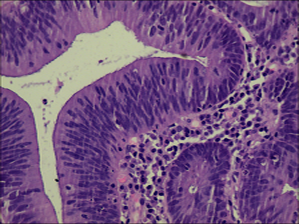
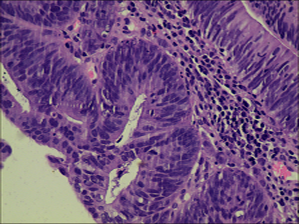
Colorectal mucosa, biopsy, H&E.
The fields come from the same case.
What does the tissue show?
High-grade dysplasia (intraepithelial neoplasia).